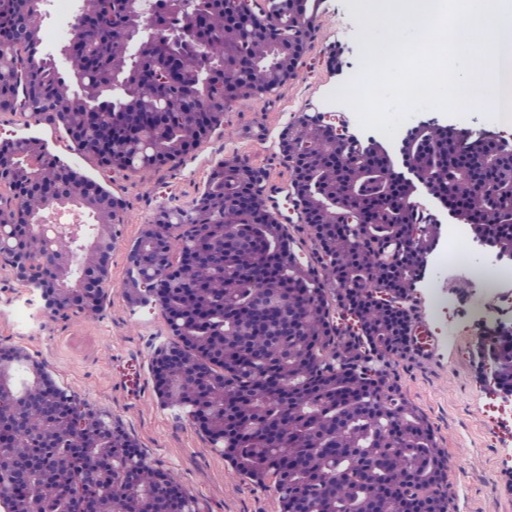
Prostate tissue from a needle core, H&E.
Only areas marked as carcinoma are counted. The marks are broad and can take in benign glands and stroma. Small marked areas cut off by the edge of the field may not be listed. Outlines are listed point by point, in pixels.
Adenocarcinoma, Gleason pattern 4 in about 75% of the tissue.
Cribriform glands are present.
Pattern 4:
0,349 0,511 202,511 128,424
323,0 76,0 57,49 55,0 0,0 0,272 63,319 106,315 129,185 284,77
511,137 407,131 402,169 349,132 297,139 286,185 318,255 274,222 271,173 250,158 211,175 190,234 146,217 125,295 160,339 158,410 192,421 274,511 451,511 438,432 396,370 414,367 411,300 443,218 511,261